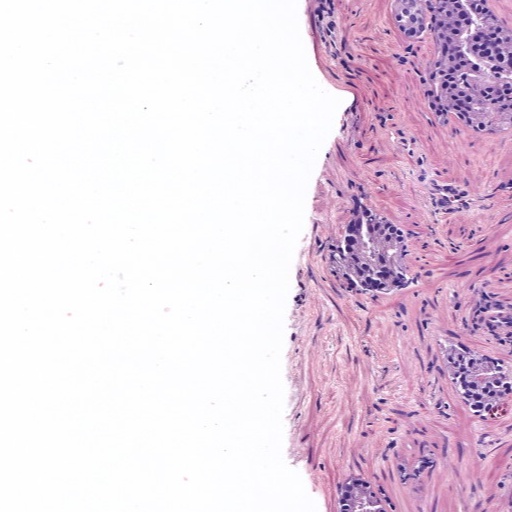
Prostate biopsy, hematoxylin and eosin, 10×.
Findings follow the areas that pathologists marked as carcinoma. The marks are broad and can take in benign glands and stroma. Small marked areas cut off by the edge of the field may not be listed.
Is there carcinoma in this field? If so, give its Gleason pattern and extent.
Yes: adenocarcinoma, Gleason pattern 4.
Pattern 4 in about 5% of the tissue.
No cribriform glands.